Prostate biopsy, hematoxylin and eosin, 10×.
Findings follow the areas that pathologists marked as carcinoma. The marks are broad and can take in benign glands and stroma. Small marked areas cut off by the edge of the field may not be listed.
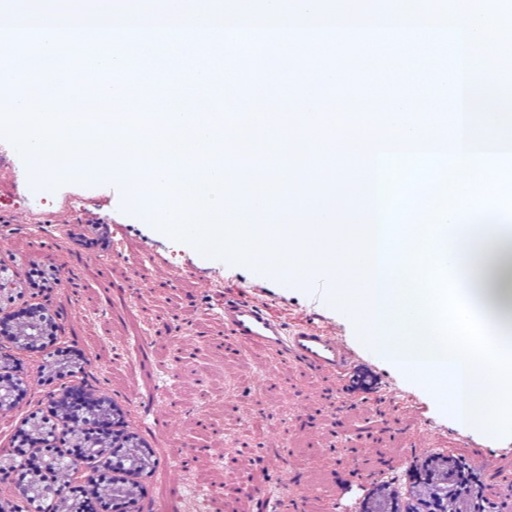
Adenocarcinoma of the prostate, Gleason pattern 3 in under 5% of the tissue.